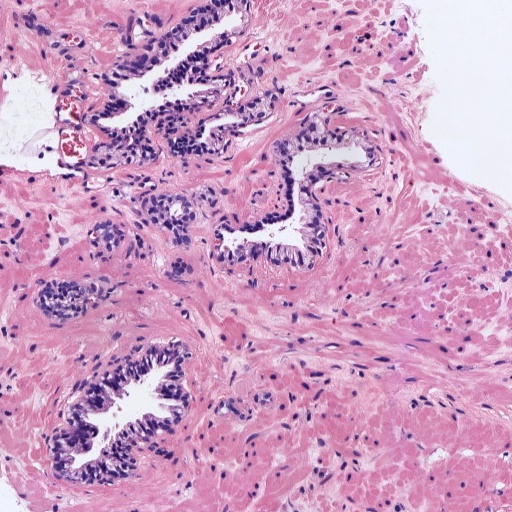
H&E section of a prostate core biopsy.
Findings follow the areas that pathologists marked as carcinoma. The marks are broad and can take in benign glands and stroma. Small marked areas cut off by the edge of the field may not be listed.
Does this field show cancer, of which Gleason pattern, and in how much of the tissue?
Benign prostatic tissue; no carcinoma.